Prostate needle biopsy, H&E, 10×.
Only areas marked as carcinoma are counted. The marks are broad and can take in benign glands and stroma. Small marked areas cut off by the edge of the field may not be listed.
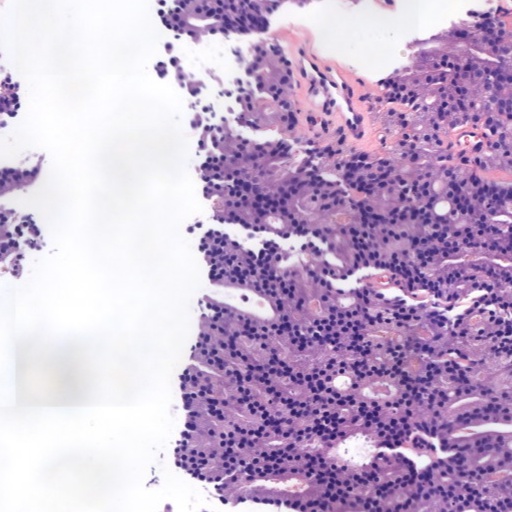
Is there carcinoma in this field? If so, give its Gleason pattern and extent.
Yes: adenocarcinoma of the prostate, Gleason pattern 4.
Pattern 4 in about 70% of the tissue.
Cribriform glands are present.